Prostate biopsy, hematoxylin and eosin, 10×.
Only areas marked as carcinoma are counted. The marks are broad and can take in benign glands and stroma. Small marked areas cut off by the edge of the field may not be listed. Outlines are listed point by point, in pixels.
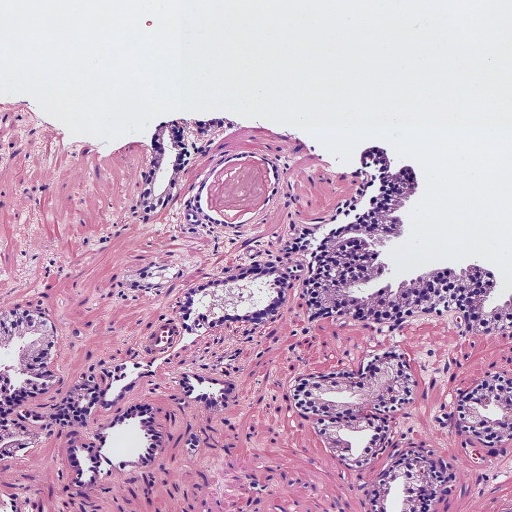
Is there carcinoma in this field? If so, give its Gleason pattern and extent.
Benign prostatic tissue; no carcinoma.